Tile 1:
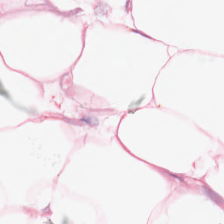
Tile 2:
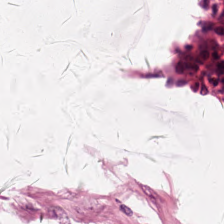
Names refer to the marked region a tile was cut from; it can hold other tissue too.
Stomach tissue of gastric cancer patients, hematoxylin and eosin.
Tile 1: adipose tissue.
Tile 2: mucin.